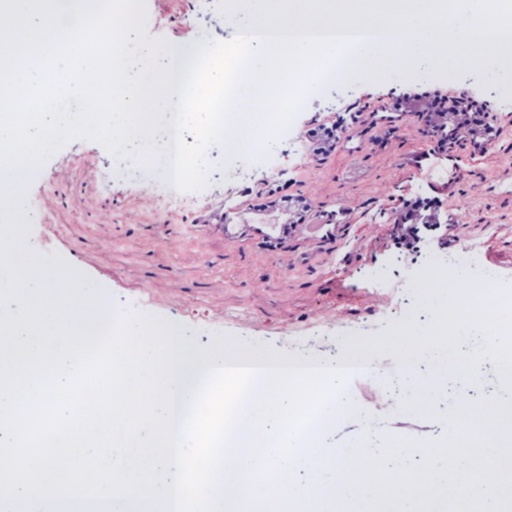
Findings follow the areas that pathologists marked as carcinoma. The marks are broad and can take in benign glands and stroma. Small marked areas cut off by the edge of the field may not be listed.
Prostate needle biopsy, H&E, 10×.
Adenocarcinoma, Gleason pattern 5 in about 10% and pattern 3 in about 5% of the tissue.